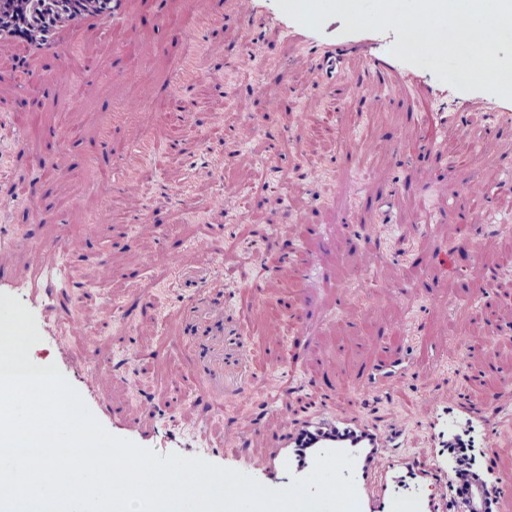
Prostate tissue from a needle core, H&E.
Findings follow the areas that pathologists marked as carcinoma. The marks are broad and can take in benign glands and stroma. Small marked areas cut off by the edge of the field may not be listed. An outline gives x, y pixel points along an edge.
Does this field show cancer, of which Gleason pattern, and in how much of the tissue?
Benign prostatic tissue; no carcinoma.